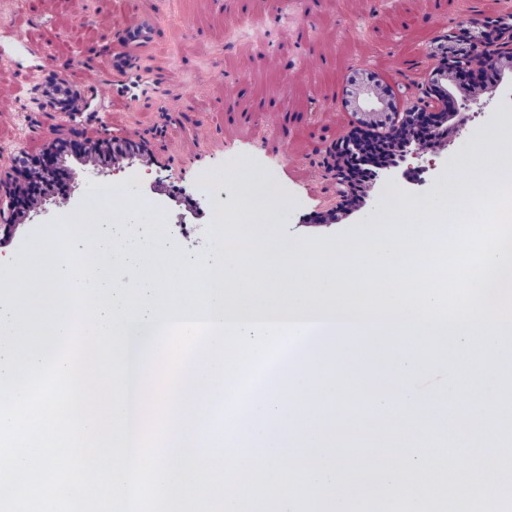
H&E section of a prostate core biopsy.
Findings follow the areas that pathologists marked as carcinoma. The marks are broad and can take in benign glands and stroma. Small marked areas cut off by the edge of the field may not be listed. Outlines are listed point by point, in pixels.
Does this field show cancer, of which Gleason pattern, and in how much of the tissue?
Benign prostatic tissue; no carcinoma.